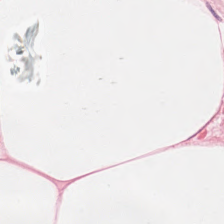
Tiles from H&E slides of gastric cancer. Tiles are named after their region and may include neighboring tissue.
Adipose tissue.
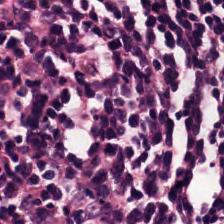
Lymphocyte aggregate.
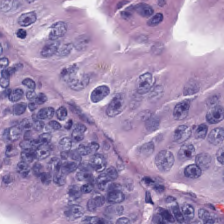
Tumor epithelium.
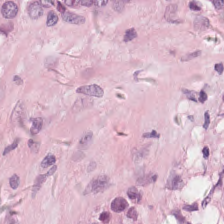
Stroma.
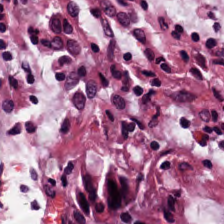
Tumor epithelium.
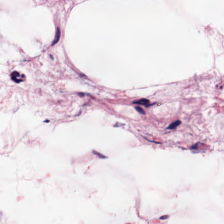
Adipose tissue.
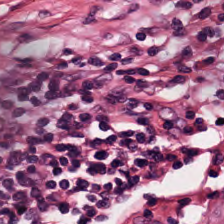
Lymphocyte aggregate.
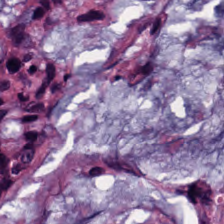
Mucin.